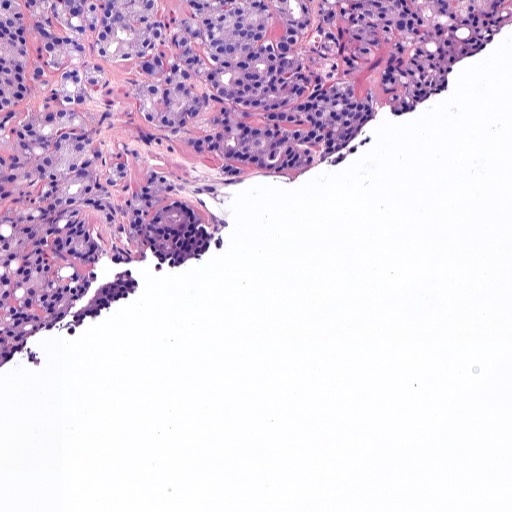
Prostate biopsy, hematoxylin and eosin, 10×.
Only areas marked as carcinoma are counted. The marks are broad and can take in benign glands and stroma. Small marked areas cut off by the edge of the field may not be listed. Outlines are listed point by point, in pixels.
Adenocarcinoma, Gleason pattern 4 in about 90% of the tissue.
Pattern 4:
(0, 370) (220, 172) (312, 156) (511, 29) (511, 0) (31, 0) (34, 87) (0, 149)
(18, 0) (0, 0) (0, 117) (10, 111) (23, 95) (26, 70) (31, 60)